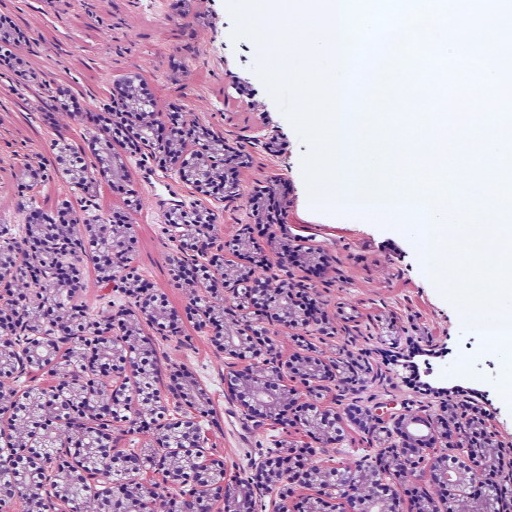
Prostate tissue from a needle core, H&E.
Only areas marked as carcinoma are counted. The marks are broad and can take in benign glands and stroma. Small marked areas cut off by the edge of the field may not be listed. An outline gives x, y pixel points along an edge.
Adenocarcinoma of the prostate, Gleason pattern 4 in about 30% of the tissue.
No cribriform glands.
Pattern 4:
31,207 0,285 0,511 411,511 351,447 236,435 203,366